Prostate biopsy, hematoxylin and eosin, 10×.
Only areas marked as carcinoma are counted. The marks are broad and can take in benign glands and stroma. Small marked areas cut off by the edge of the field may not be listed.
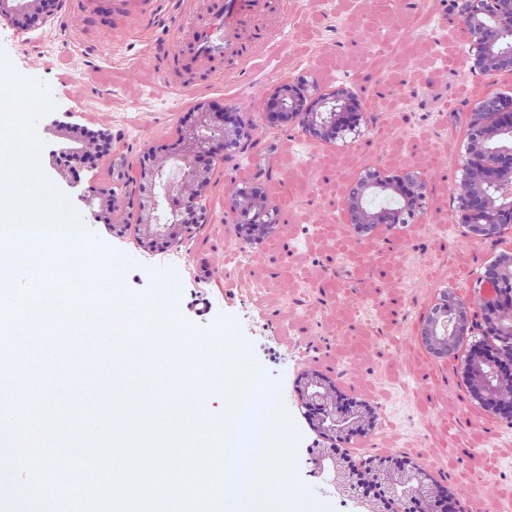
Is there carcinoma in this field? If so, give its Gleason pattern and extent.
Yes: prostatic adenocarcinoma, Gleason pattern 3.
Pattern 3 in under 5% of the tissue.